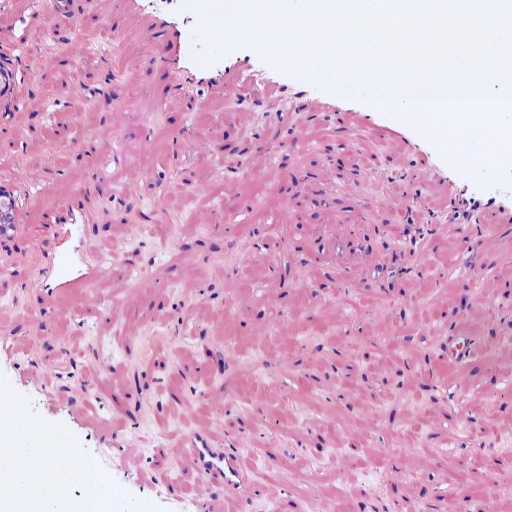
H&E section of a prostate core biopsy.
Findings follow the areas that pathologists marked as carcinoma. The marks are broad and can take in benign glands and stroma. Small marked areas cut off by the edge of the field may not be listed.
Benign prostatic tissue; no carcinoma.